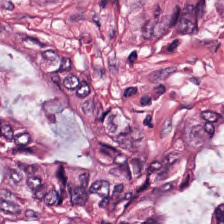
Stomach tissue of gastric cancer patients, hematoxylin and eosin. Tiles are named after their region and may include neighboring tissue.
Tissue type: tumor epithelium.